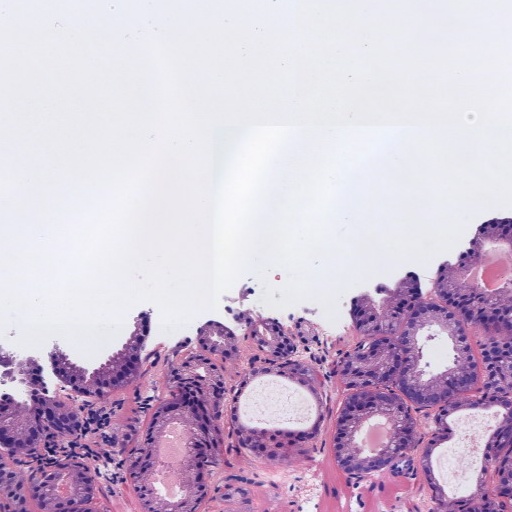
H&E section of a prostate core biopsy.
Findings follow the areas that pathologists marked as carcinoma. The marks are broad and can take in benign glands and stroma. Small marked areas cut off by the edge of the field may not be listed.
Diagnosis: adenocarcinoma
Gleason pattern 3: about 90% of the tissue